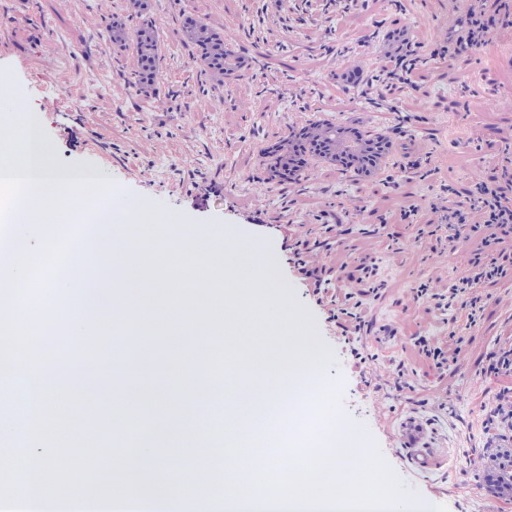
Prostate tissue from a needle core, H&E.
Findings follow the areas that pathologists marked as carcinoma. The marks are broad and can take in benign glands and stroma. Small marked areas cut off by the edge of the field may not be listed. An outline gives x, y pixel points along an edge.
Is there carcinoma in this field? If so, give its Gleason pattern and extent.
Yes: adenocarcinoma, Gleason patterns 4 and 5.
Pattern 4 in about 15% and pattern 5 in about 15% of the tissue.
Pattern 4:
(0, 0) (0, 14) (5, 19) (2, 28) (4, 41) (21, 58) (29, 63) (34, 63) (42, 49) (48, 44) (47, 39) (53, 35) (53, 17) (50, 14) (48, 2) (45, 0)
(73, 0) (102, 26) (102, 46) (113, 66) (115, 86) (150, 110) (162, 109) (168, 90) (164, 28) (168, 35) (195, 47) (203, 67) (214, 74) (239, 80) (261, 76) (257, 55) (229, 44) (219, 25) (194, 14) (188, 0)
(407, 24) (386, 31) (363, 60) (324, 68) (322, 82) (326, 86) (349, 91) (350, 116) (347, 119) (318, 116) (305, 126) (298, 121) (284, 121) (272, 140) (254, 150) (262, 165) (258, 169) (260, 179) (269, 185) (279, 180) (286, 180) (290, 186) (299, 185) (307, 180) (308, 168) (319, 163) (345, 169) (351, 177) (367, 179) (382, 176) (390, 169) (397, 137) (383, 136) (374, 128) (378, 116) (360, 113) (359, 87) (373, 65) (400, 60) (408, 53) (414, 38)
Pattern 5:
(438, 164) (423, 167) (417, 179) (420, 183) (434, 179) (444, 192) (461, 201) (453, 205) (431, 203) (428, 210) (435, 214) (414, 233) (413, 243) (416, 248) (428, 241) (431, 244) (428, 259) (449, 255) (446, 265) (476, 239) (481, 239) (466, 259) (469, 274) (452, 279) (431, 302) (432, 309) (437, 312) (453, 311) (463, 318) (452, 331) (425, 335) (412, 342) (404, 340) (402, 329) (396, 322) (381, 319) (375, 329) (378, 340) (390, 341) (397, 348) (387, 390) (413, 407) (399, 424) (398, 438) (410, 464) (425, 472) (452, 466) (460, 454) (469, 424) (453, 400) (447, 398) (443, 403) (432, 403) (418, 389) (412, 377) (407, 349) (419, 350) (440, 375) (456, 368) (464, 357) (468, 339) (479, 331) (502, 283) (511, 274) (511, 199) (508, 193) (490, 179) (477, 179) (473, 185) (461, 189) (458, 180) (451, 178) (450, 170)
(511, 311) (500, 322) (477, 378) (484, 383) (504, 377) (511, 378)
(510, 384) (496, 388) (490, 395) (487, 406) (479, 419) (479, 427) (484, 440) (479, 451) (478, 480) (480, 492) (484, 496) (501, 505) (511, 507)